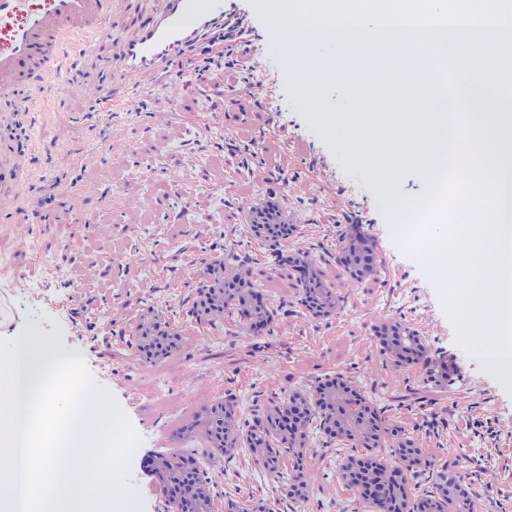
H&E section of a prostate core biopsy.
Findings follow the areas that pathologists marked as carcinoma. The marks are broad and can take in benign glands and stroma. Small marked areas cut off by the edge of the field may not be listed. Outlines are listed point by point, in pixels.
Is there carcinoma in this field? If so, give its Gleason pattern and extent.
Yes: prostatic adenocarcinoma, Gleason pattern 4.
Pattern 4 in about 50% of the tissue.
Pattern 4:
125,316 125,358 170,389 148,457 163,509 511,511 498,399 453,351 419,343 397,256 352,200 332,237 307,242 276,186 226,246